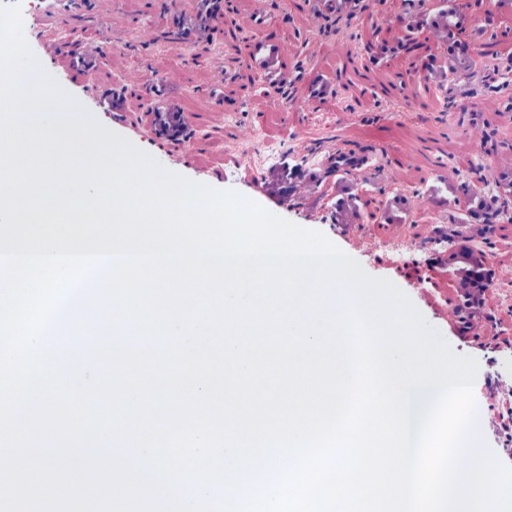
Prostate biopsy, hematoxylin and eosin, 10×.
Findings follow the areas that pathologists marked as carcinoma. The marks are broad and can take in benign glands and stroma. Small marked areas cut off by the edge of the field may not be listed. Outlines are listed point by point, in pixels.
Diagnosis: adenocarcinoma of the prostate
Gleason pattern 4: about 90% of the tissue
Pattern 4:
73,0 185,170 326,227 460,335 511,335 511,0